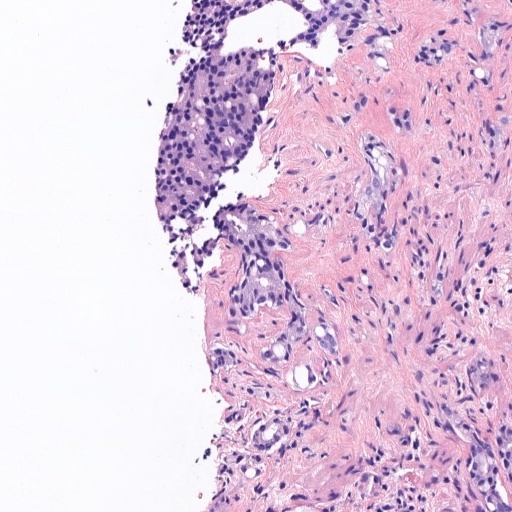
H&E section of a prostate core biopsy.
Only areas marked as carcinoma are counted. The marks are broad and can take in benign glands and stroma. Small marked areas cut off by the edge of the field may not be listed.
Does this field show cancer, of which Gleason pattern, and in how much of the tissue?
Yes: adenocarcinoma, Gleason pattern 4.
Pattern 4 in about 15% of the tissue.
Cribriform pattern: absent.